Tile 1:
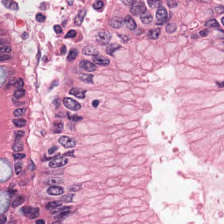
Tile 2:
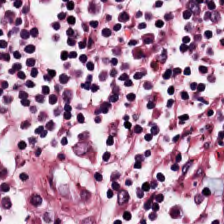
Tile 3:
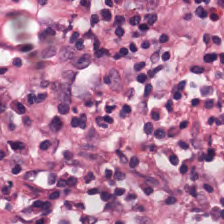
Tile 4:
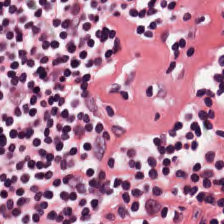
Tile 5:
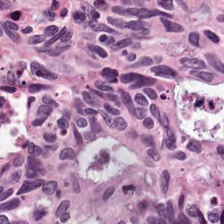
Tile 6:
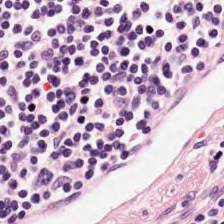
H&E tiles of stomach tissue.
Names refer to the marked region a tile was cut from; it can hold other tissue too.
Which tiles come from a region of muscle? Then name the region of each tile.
None of them.
Tile 1: normal mucosa.
Tile 2: lymphocyte aggregate.
Tile 3: lymphocyte aggregate.
Tile 4: lymphocyte aggregate.
Tile 5: tumor epithelium.
Tile 6: lymphocyte aggregate.